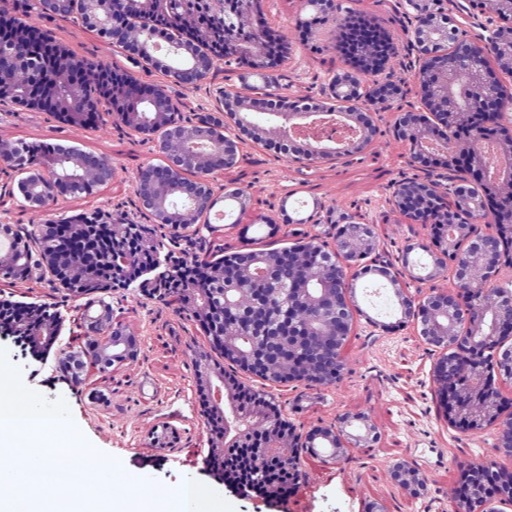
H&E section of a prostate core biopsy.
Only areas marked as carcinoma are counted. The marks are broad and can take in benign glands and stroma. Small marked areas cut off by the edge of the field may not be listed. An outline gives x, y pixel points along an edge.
Adenocarcinoma of the prostate, Gleason pattern 3 in about 45% and pattern 4 in about 10% of the tissue.
Pattern 3:
(384, 124) (366, 118) (349, 74) (236, 75) (121, 9) (115, 47) (183, 101) (185, 118) (124, 152) (36, 121) (0, 120) (0, 284) (43, 285) (49, 262) (42, 222) (61, 197) (82, 205) (129, 199) (148, 220) (223, 250) (285, 239) (324, 215) (318, 187) (329, 172) (367, 155)
(403, 0) (424, 101) (397, 123) (399, 147) (416, 164) (472, 173) (500, 231) (478, 195) (464, 194) (429, 234) (365, 223) (342, 236) (371, 297) (356, 399) (303, 441) (331, 474) (374, 460) (429, 511) (511, 511) (511, 306) (499, 245) (511, 267) (511, 20) (470, 44) (456, 0)
Pattern 4:
(353, 378) (348, 296) (332, 254) (317, 245) (221, 256) (145, 281) (146, 300) (181, 344) (274, 389) (338, 389)